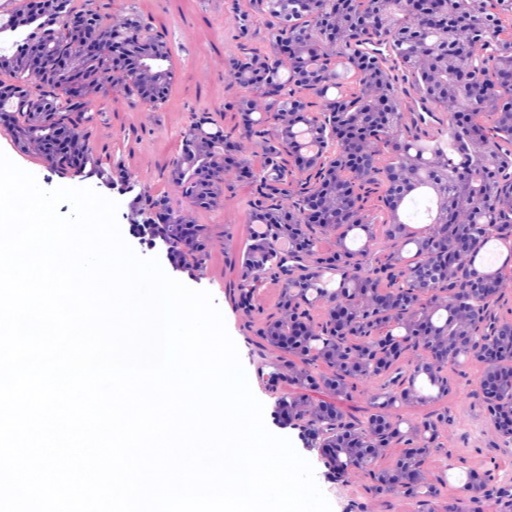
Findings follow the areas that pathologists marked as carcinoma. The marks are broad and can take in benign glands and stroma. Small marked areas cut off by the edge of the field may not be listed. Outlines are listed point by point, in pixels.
Prostate tissue from a needle core, H&E.
Adenocarcinoma of the prostate, Gleason pattern 4 in nearly all of the tissue.
No cribriform glands.
Pattern 4:
0,0 0,128 159,207 357,511 511,511 511,0